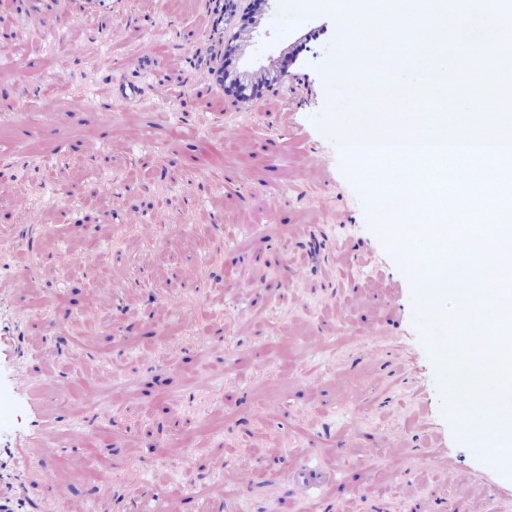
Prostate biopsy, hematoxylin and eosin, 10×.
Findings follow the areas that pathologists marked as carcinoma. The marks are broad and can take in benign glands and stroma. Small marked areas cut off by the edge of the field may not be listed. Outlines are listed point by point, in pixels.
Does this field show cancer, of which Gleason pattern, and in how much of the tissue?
No carcinoma. Benign prostate.